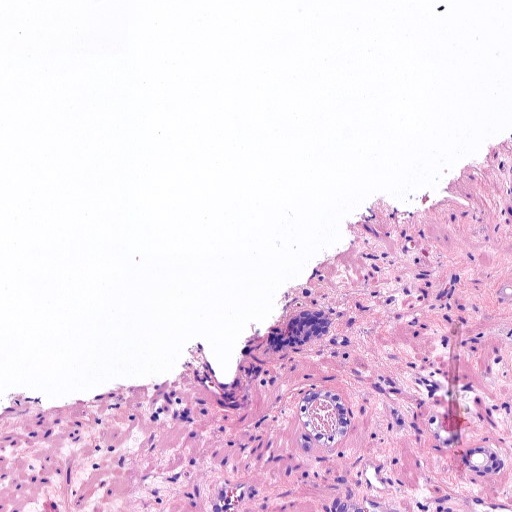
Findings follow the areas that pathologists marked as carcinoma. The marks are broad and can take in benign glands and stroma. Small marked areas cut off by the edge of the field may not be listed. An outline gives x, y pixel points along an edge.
Prostate tissue from a needle core, H&E.
Prostatic adenocarcinoma, Gleason pattern 3 in under 5% of the tissue.
Pattern 3:
(317, 387) (309, 390) (300, 401) (299, 417) (304, 429) (311, 434) (317, 445) (322, 448) (333, 448) (349, 431) (346, 402) (340, 393) (327, 390) (325, 387)